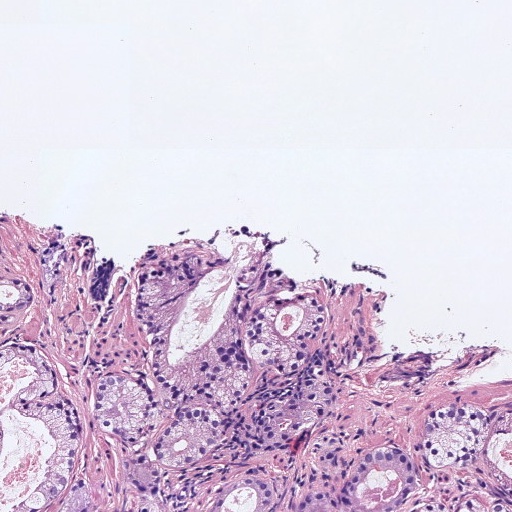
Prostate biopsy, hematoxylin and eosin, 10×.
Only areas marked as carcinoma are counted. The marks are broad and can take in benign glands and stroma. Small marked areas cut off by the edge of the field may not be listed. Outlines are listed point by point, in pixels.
Adenocarcinoma, Gleason pattern 3 in about 10% of the tissue.
Pattern 3:
0,271 0,507 45,511 79,474 78,408 61,365 34,333 33,296